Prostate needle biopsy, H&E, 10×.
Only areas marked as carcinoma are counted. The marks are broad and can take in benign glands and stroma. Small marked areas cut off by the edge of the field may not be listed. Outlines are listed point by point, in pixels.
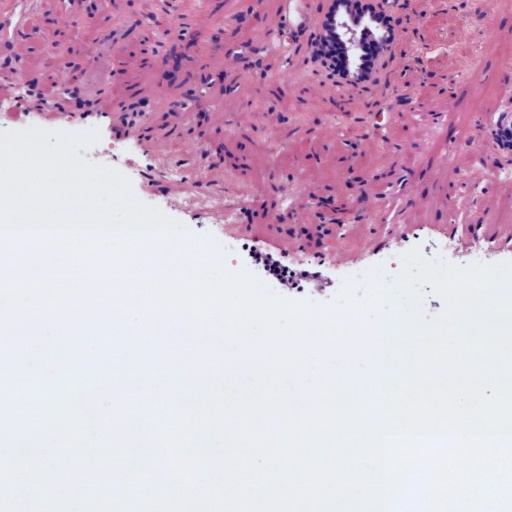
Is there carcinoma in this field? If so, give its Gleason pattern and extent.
Benign prostatic tissue; no carcinoma.